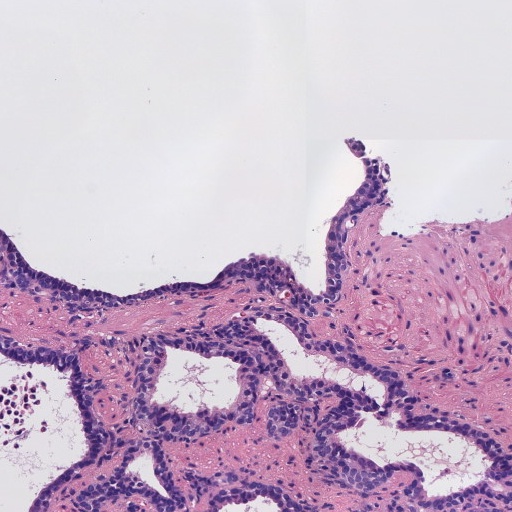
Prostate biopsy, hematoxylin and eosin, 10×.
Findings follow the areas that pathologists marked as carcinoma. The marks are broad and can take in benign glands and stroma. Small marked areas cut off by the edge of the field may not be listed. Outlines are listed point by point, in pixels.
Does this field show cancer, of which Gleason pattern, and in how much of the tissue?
Benign prostatic tissue; no carcinoma.